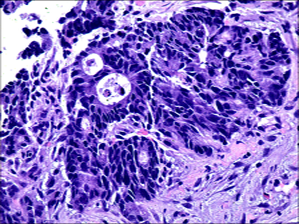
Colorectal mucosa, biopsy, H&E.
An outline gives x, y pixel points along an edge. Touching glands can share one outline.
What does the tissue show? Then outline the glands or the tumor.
Colorectal adenocarcinoma.
Tumor epithelium:
0,8 2,8 5,12 10,13 19,8 23,3 27,3 30,0 0,0
25,70 19,71 14,80 0,90 0,102 8,115 0,127 0,154 9,154 31,142 22,127 26,122 25,104 29,94
0,180 0,223 33,223 34,218 40,215 43,207 26,197 26,212 21,214 15,207 9,206 12,195 17,192 17,186 11,182
46,30 41,27 24,28 23,29 27,35 33,33 37,33 41,37 40,41 32,42 25,49 22,54 23,57 43,52 51,45 51,40 48,36
79,1 58,19 63,53 70,55 84,33 109,31 88,41 71,75 68,137 59,149 72,182 68,207 81,210 95,196 117,202 131,223 148,223 136,202 158,187 156,147 137,136 110,146 101,136 106,124 132,112 151,131 177,131 187,147 209,155 237,129 234,112 249,103 272,109 281,103 286,48 278,33 226,26 219,10 193,7 165,23 117,30 114,0 88,0 85,10